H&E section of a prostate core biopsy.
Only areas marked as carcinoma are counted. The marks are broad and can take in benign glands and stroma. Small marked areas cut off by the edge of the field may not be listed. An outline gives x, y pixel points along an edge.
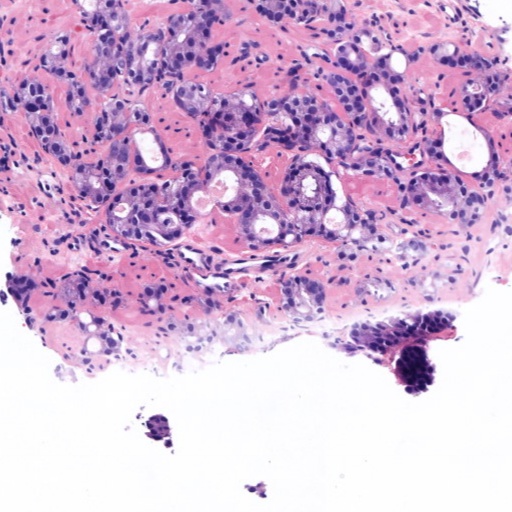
Adenocarcinoma of the prostate, Gleason pattern 4 in about 65% of the tissue.
Pattern 4:
(0, 77) (11, 135) (77, 176) (111, 235) (309, 318) (378, 221) (511, 196) (511, 96) (461, 0) (58, 0)